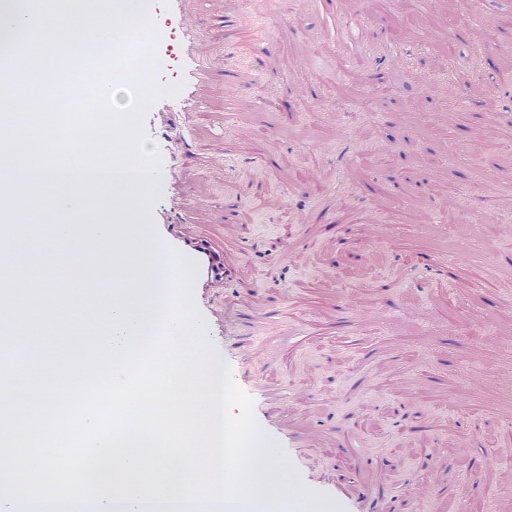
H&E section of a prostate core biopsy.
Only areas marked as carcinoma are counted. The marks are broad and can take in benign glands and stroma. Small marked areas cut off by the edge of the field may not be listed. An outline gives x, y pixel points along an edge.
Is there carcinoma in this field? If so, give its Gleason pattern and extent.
No carcinoma. Benign prostate.